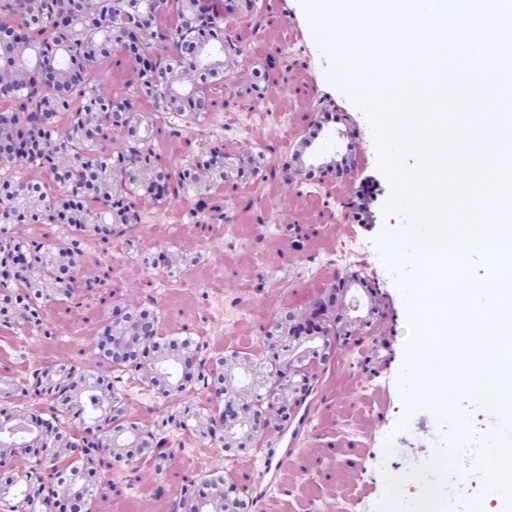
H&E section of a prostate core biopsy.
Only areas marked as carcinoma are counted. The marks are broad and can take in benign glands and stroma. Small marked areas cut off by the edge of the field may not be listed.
Diagnosis: adenocarcinoma
Gleason pattern 4: about 40% of the tissue
No cribriform glands.